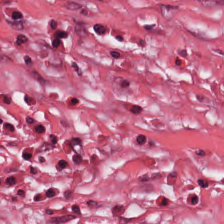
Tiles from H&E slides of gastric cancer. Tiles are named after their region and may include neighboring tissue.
Stroma.
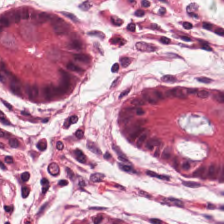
Normal gastric mucosa.
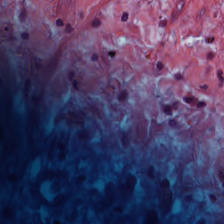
Mucin.
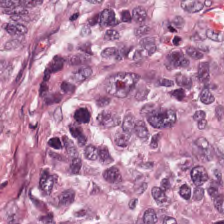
Tumor epithelium.
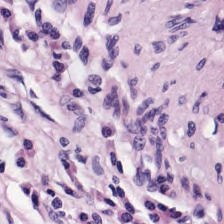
Stroma.
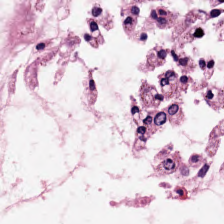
Mucin.